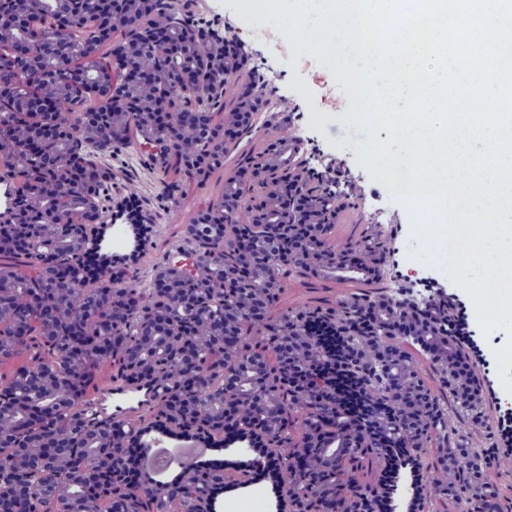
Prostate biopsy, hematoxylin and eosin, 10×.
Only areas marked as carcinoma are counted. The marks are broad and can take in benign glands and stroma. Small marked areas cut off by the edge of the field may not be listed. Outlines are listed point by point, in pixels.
Diagnosis: prostatic adenocarcinoma
Gleason pattern 4: about 70% of the tissue
Cribriform pattern: absent.
Pattern 4:
161,488 136,463 127,432 109,414 0,445 0,511 152,511
0,0 0,440 56,428 120,364 162,385 156,412 176,426 274,446 295,511 365,511 377,471 292,310 384,280 391,242 365,196 295,133 198,205 150,304 123,273 84,270 88,231 120,190 164,205 201,186 281,91 196,0